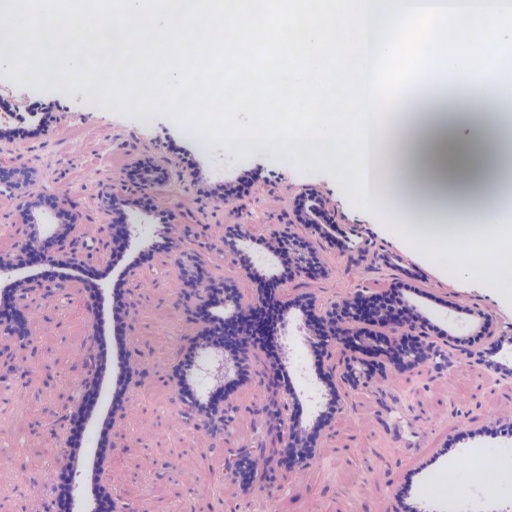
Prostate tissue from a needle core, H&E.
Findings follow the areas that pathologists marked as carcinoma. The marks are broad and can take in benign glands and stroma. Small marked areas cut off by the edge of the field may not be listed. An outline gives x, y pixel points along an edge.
Benign prostatic tissue; no carcinoma.